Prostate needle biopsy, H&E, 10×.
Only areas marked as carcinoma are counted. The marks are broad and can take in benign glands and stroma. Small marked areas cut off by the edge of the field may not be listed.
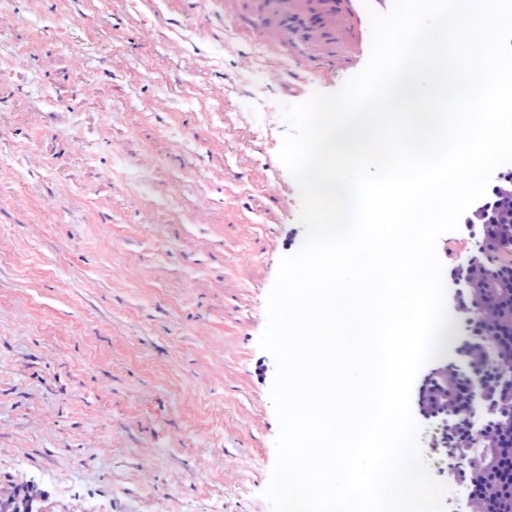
Prostatic adenocarcinoma, Gleason pattern 4 in under 5% of the tissue.